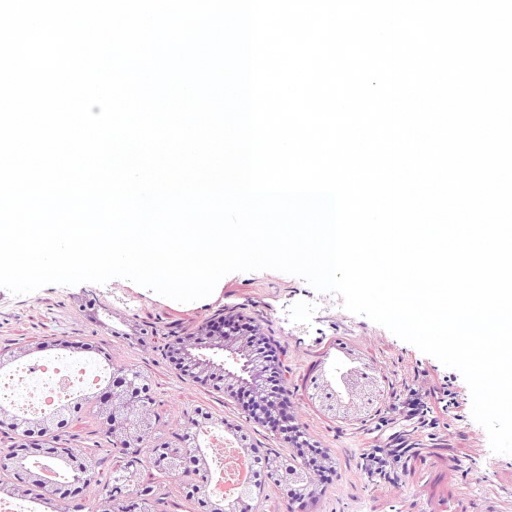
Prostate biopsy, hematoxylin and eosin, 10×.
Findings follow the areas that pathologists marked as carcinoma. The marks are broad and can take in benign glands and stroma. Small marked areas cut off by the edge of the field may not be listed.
Adenocarcinoma, Gleason pattern 3 in about 85% of the tissue.